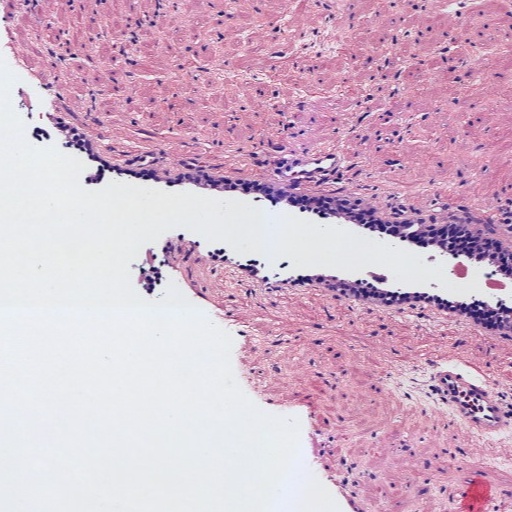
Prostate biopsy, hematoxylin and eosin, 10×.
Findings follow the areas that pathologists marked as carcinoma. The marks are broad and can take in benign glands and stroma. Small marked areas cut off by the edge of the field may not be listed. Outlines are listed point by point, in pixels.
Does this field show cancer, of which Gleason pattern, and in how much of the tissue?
Benign prostatic tissue; no carcinoma.